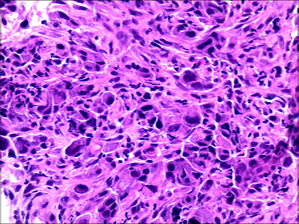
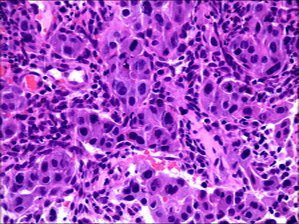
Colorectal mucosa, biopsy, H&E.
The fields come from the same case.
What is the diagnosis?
Adenocarcinoma.